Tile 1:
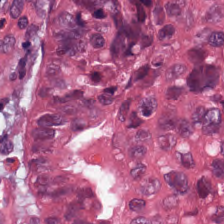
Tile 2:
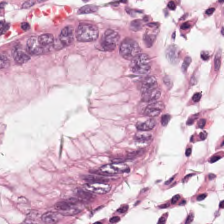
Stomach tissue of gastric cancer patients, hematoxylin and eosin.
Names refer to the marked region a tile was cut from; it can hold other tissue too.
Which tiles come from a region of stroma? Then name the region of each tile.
None of them.
Tile 1: tumor epithelium.
Tile 2: normal mucosa.